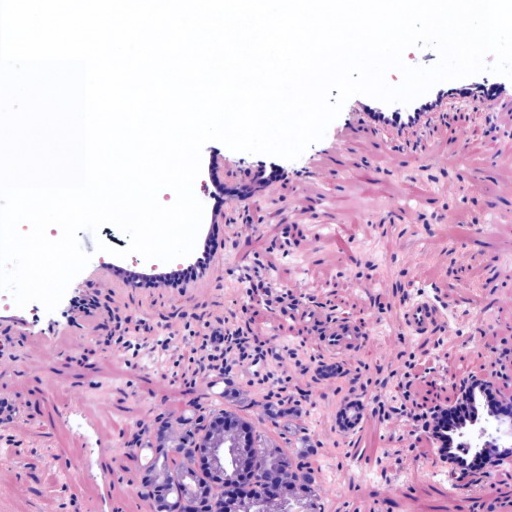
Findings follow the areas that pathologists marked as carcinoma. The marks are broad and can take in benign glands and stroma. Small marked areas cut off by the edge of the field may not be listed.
H&E section of a prostate core biopsy.
Adenocarcinoma, Gleason pattern 4 in about 10% of the tissue.